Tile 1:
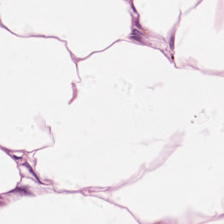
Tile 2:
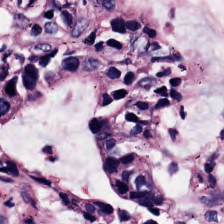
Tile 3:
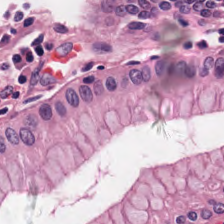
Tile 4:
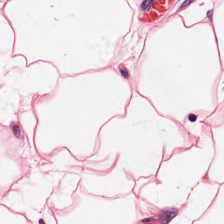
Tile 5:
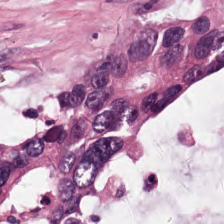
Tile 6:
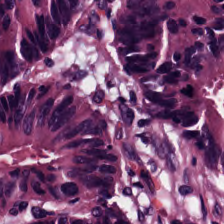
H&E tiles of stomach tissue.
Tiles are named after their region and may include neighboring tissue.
Tile 1: adipose tissue.
Tile 2: tumor epithelium.
Tile 3: normal mucosa.
Tile 4: adipose tissue.
Tile 5: tumor epithelium.
Tile 6: tumor epithelium.